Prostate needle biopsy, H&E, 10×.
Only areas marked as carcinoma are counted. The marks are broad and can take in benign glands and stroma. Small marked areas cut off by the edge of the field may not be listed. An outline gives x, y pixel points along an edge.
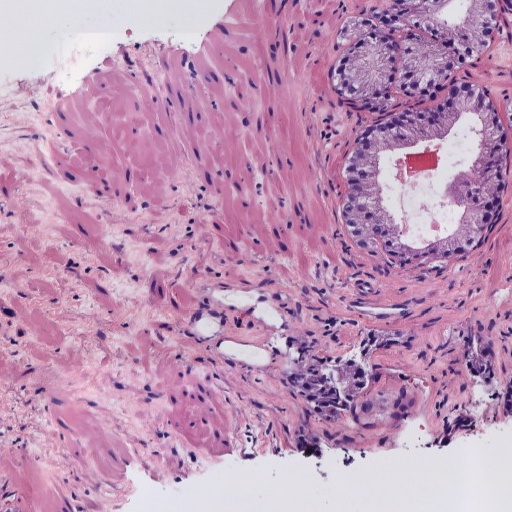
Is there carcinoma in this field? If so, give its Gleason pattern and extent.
Yes: prostatic adenocarcinoma, Gleason pattern 3.
Pattern 3 in about 25% of the tissue.
Pattern 3:
(511, 305) (494, 315) (411, 320) (386, 333) (366, 335) (296, 372) (284, 385) (282, 398) (297, 416) (313, 422) (357, 417) (377, 430) (390, 430) (408, 417) (415, 379) (379, 357) (399, 355) (415, 365) (461, 359) (487, 383) (504, 383) (502, 346) (511, 332)
(364, 0) (328, 59) (354, 117) (335, 218) (370, 265) (440, 279) (488, 251) (510, 205) (511, 90) (492, 96) (485, 66) (511, 32) (511, 0)